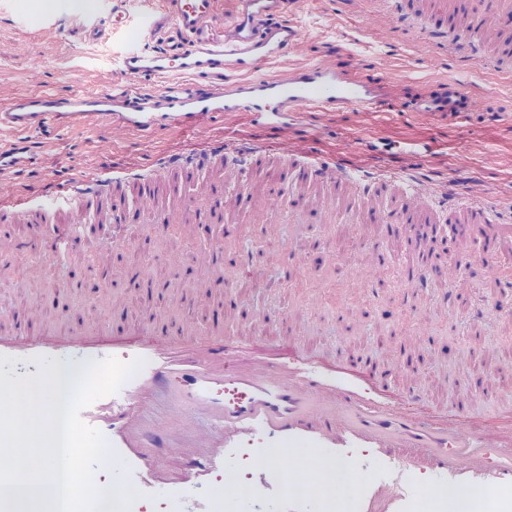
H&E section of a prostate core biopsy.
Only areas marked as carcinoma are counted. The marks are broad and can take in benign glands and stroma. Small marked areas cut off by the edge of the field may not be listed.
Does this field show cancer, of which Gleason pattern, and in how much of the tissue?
Benign prostatic tissue; no carcinoma.